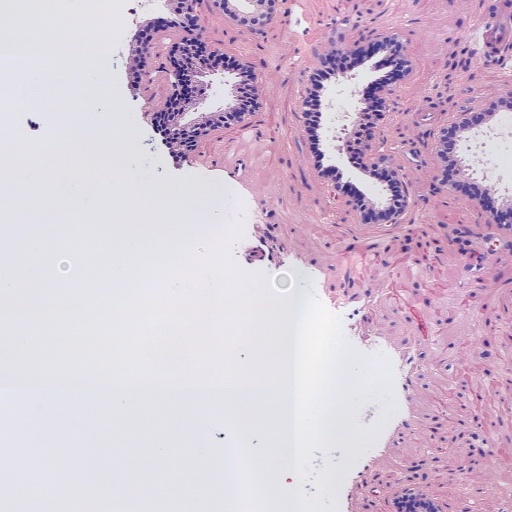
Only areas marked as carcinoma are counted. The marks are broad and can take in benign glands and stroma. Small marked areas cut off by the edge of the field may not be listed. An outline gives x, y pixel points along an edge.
Prostate tissue from a needle core, H&E.
No carcinoma. Benign prostate.